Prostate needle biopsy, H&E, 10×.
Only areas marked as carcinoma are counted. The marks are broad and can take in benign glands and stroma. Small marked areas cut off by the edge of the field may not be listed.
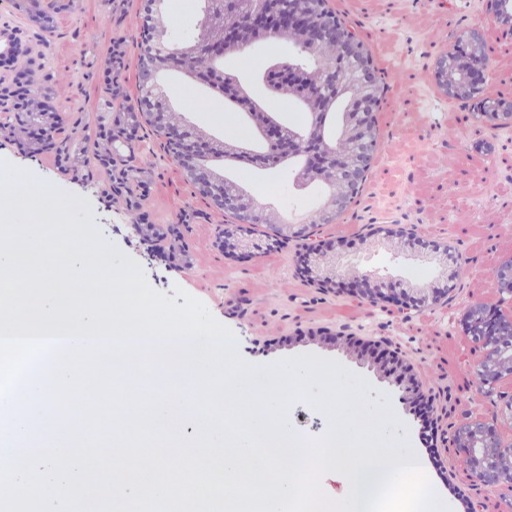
Adenocarcinoma of the prostate, Gleason pattern 4 in about 50% of the tissue.
There is a cribriform component.